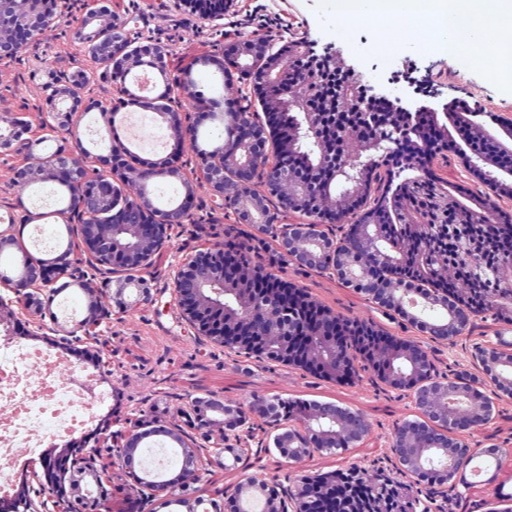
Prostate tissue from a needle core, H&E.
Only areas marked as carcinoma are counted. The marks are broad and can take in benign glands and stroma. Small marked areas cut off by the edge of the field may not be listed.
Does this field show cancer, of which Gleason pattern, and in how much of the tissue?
Yes: prostatic adenocarcinoma, Gleason pattern 3.
Pattern 3 in about 20% of the tissue.